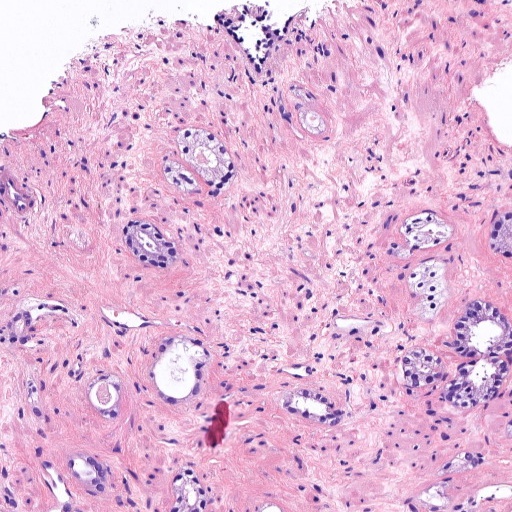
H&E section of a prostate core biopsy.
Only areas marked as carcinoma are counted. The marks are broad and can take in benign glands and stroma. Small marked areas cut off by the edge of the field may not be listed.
Adenocarcinoma, Gleason pattern 3 in about 5% of the tissue.